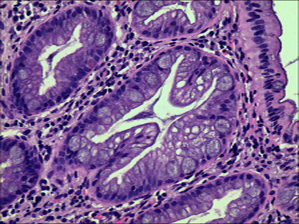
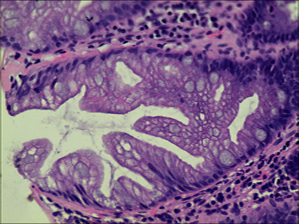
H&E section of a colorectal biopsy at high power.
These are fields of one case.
The findings are those of a serrated adenoma.